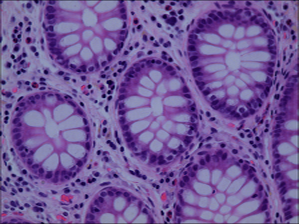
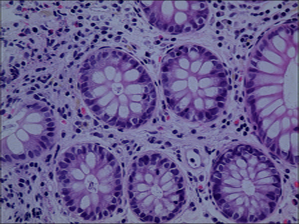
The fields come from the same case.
H&E section of a colorectal biopsy at high power.
The tissue shows bland colorectal crypts without dysplasia.